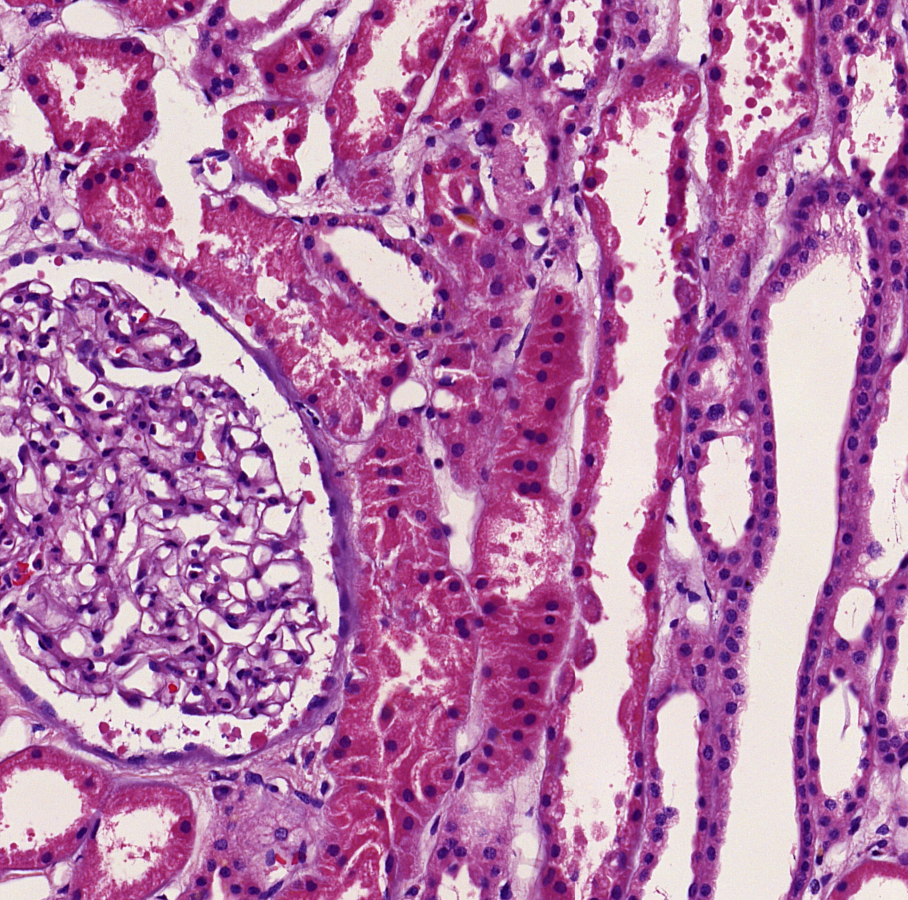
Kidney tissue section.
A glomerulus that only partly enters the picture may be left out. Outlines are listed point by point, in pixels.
One non-sclerosed glomerulus.
Non-sclerosed:
- 27,239 0,276 1,680 35,728 159,777 296,764 366,647 369,512 322,385 238,275 113,229 (cut by the edge)